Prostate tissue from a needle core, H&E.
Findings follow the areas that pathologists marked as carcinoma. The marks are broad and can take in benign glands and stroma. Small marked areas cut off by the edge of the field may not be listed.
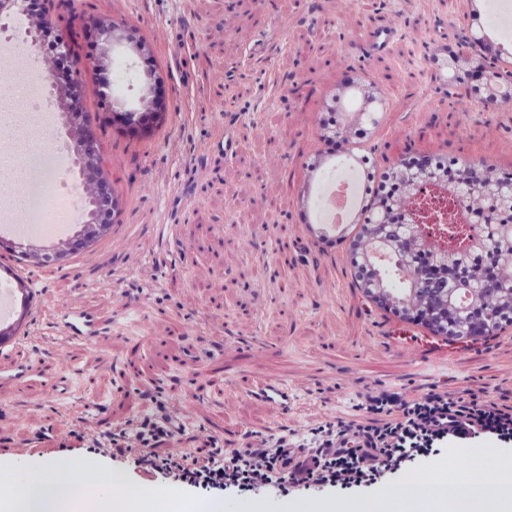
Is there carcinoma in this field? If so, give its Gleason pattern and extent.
Yes: adenocarcinoma, Gleason patterns 4 and 3.
Pattern 4 in about 20% and pattern 3 in about 15% of the tissue.
There is a cribriform component.